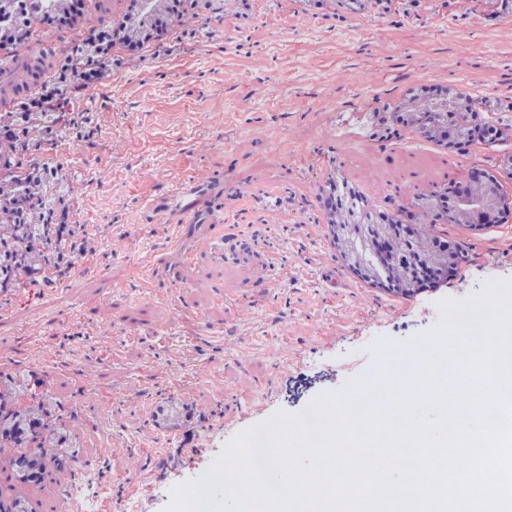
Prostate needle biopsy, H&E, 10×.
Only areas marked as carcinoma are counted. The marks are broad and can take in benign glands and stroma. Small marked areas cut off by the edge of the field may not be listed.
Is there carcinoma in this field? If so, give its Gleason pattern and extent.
Yes: adenocarcinoma of the prostate, Gleason pattern 4.
Pattern 4 in about 40% of the tissue.